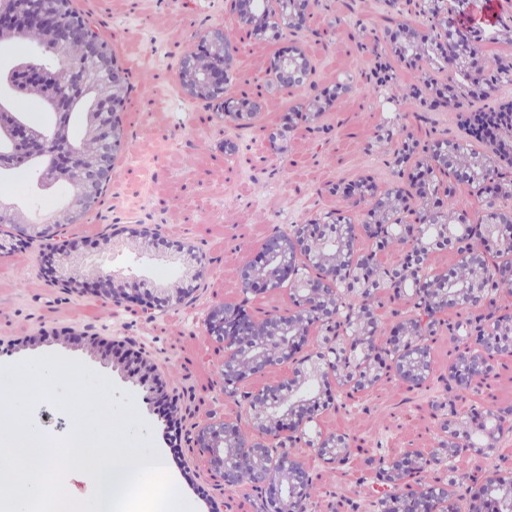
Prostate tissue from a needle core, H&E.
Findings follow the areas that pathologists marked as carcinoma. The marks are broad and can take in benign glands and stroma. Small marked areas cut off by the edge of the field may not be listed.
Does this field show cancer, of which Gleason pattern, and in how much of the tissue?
Yes: adenocarcinoma of the prostate, Gleason pattern 4.
Pattern 4 in about 65% of the tissue.
There is a cribriform component.